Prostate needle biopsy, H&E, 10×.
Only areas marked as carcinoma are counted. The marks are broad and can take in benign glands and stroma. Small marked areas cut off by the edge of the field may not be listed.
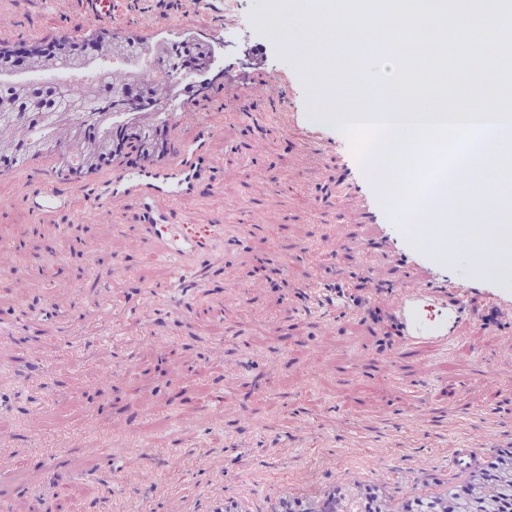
Diagnosis: adenocarcinoma of the prostate
Gleason pattern 3: about 15% of the tissue